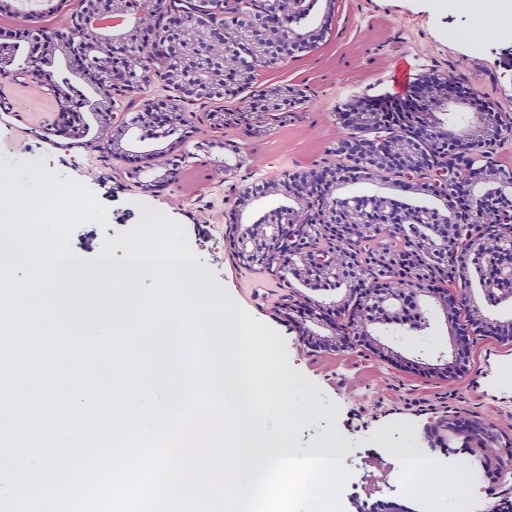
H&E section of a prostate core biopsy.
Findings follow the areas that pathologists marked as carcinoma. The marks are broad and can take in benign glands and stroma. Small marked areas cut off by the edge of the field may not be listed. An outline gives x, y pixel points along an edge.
Diagnosis: adenocarcinoma of the prostate
Gleason pattern 3: nearly all of the tissue
Pattern 3:
0,0 0,95 187,220 350,436 417,419 478,466 472,511 511,511 511,390 488,389 511,358 511,61 386,0